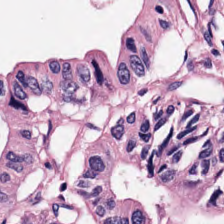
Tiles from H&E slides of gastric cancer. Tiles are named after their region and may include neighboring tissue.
Tissue type: tumor epithelium.
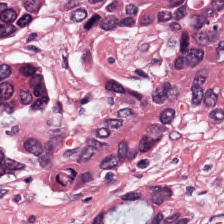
Tissue type: tumor epithelium.
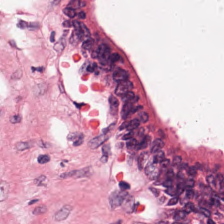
Tissue type: normal mucosa.
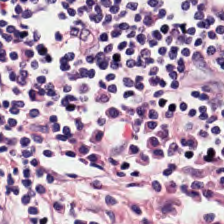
Tissue type: lymphocyte aggregate.
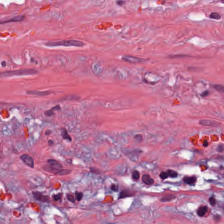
Tissue type: stroma.
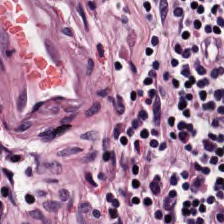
Tissue type: lymphocyte aggregate.